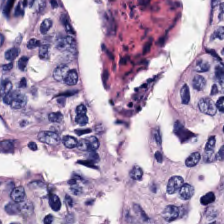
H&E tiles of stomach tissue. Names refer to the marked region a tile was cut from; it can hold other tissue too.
Tumor epithelium.
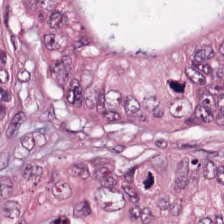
Tumor epithelium.
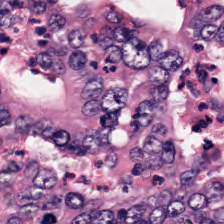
Tumor epithelium.
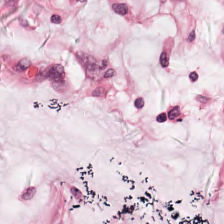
Mucin.